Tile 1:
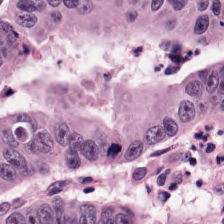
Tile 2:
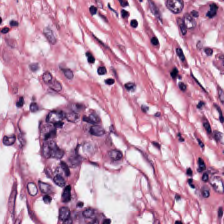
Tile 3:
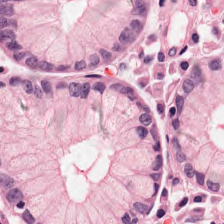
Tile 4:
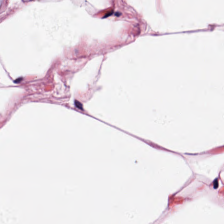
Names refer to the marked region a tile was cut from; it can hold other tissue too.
Stomach tissue of gastric cancer patients, hematoxylin and eosin.
Tile 1: tumor epithelium.
Tile 2: stroma.
Tile 3: normal mucosa.
Tile 4: adipose tissue.